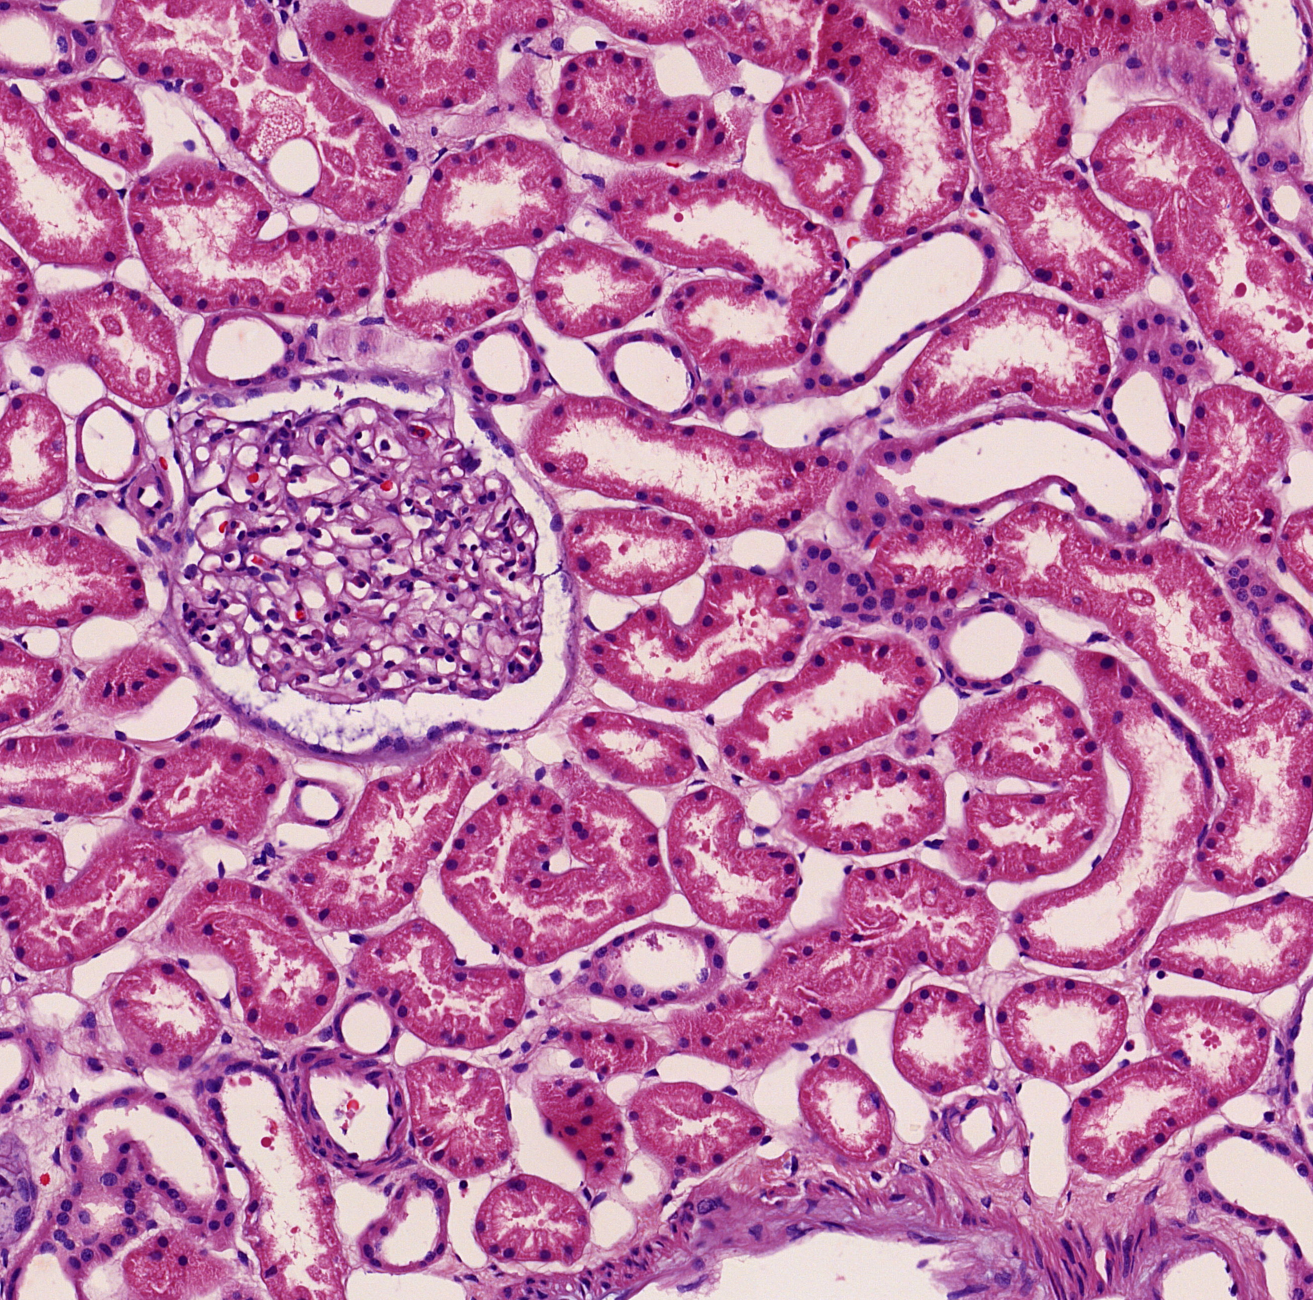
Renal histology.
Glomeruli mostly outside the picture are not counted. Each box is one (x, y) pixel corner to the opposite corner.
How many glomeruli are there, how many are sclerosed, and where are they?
One non-sclerosed glomerulus.
Non-sclerosed:
- (160, 356) to (583, 759)